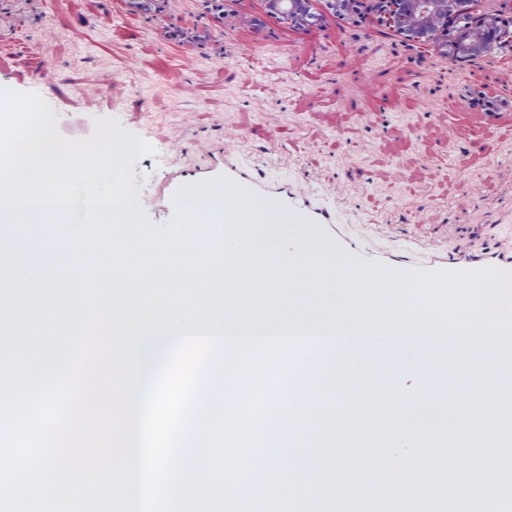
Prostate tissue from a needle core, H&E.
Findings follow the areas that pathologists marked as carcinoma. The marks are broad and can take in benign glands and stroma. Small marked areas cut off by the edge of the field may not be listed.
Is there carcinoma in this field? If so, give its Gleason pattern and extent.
Yes: prostatic adenocarcinoma, Gleason pattern 4.
Pattern 4 in about 25% of the tissue.